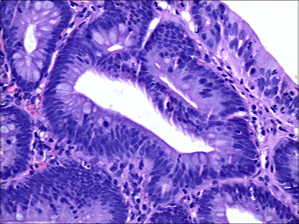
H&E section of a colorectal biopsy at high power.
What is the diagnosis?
High-grade intraepithelial neoplasia.